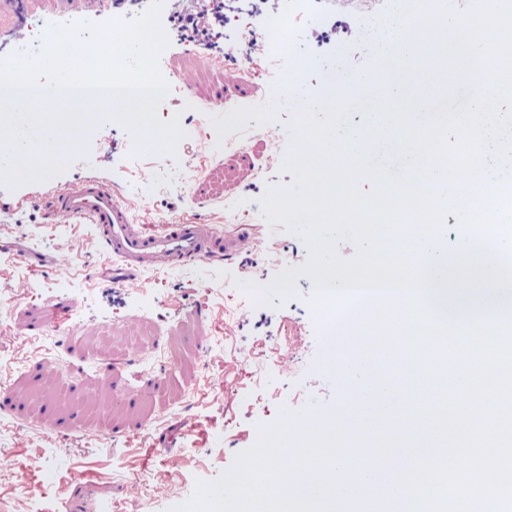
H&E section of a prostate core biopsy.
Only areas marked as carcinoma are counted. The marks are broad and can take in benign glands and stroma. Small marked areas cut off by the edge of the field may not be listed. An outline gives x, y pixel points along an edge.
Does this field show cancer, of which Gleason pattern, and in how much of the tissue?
Yes: adenocarcinoma, Gleason pattern 4.
Pattern 4 in under 5% of the tissue.
Pattern 4:
(5, 30) (13, 30) (19, 25) (19, 30) (21, 29) (23, 23) (30, 22) (30, 19) (36, 16) (42, 8) (54, 6) (54, 0) (0, 0) (3, 18) (7, 26)